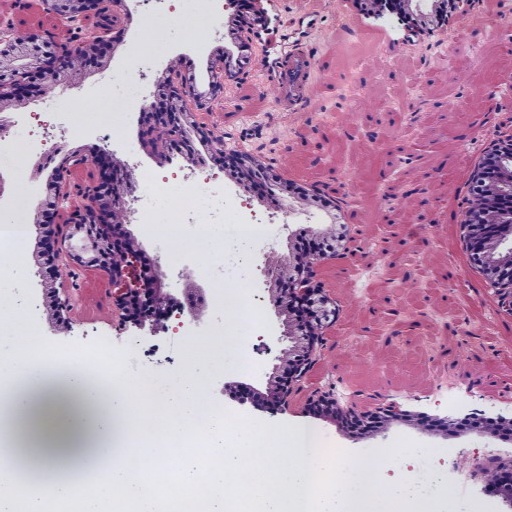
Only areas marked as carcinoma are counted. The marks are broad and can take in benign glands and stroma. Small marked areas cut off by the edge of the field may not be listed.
Prostate needle biopsy, H&E, 10×.
Benign prostatic tissue; no carcinoma.